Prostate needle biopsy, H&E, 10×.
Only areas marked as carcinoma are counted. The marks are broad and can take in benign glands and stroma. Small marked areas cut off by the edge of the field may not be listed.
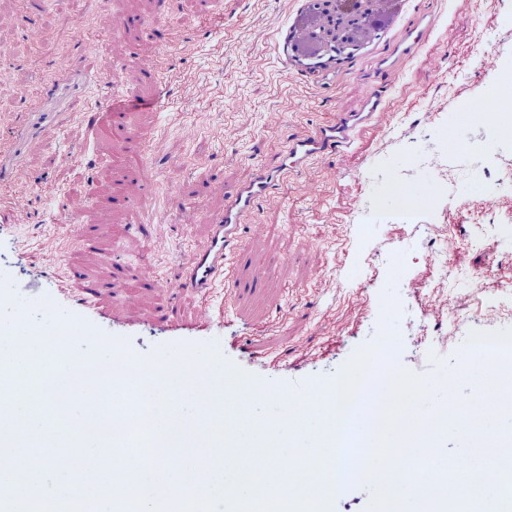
Benign prostatic tissue; no carcinoma.